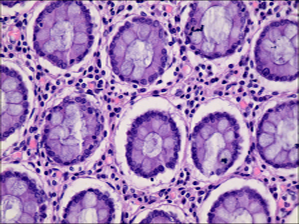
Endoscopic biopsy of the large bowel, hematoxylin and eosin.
The findings are those of normal colorectal mucosa.